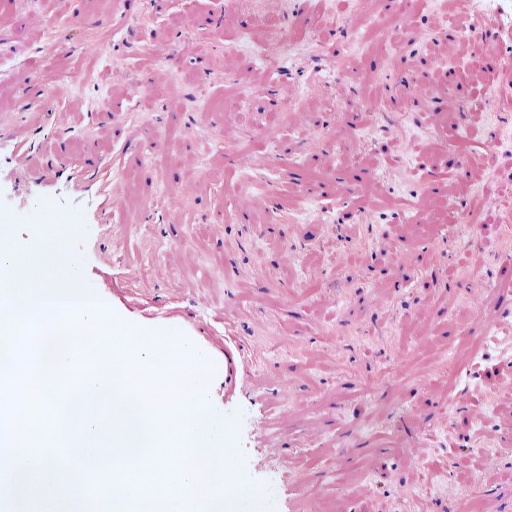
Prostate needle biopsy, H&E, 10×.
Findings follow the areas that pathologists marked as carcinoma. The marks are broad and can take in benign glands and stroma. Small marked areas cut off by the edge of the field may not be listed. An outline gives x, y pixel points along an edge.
Benign prostatic tissue; no carcinoma.